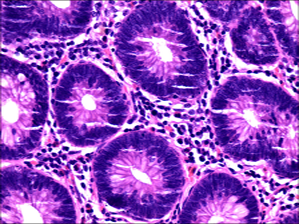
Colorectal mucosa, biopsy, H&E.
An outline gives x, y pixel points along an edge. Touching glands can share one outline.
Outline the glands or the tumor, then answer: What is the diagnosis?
Glands:
0,41 20,41 32,32 72,38 84,31 92,0 0,0
0,54 0,158 31,157 47,118 47,84 30,65
0,169 0,223 75,223 72,202 63,186 20,166
92,63 69,65 52,96 58,131 72,145 104,140 118,130 128,110 117,85
123,133 96,157 94,175 98,190 114,207 146,218 161,217 171,208 176,191 184,182 179,160 158,137 146,131
133,10 115,35 115,52 124,72 155,95 199,93 207,68 184,17 186,11 164,0 149,0
180,211 181,223 256,223 258,216 256,200 249,190 225,173 202,179
202,0 207,11 223,21 238,14 239,9 247,2 247,0
229,77 212,103 220,145 236,159 264,159 279,173 297,177 298,101 270,82
249,8 245,18 230,34 237,46 236,53 247,63 272,62 276,50 271,43 273,37 268,25 261,17 259,8
266,0 267,13 275,22 274,29 283,51 298,57 298,2
Low-grade intraepithelial neoplasia.